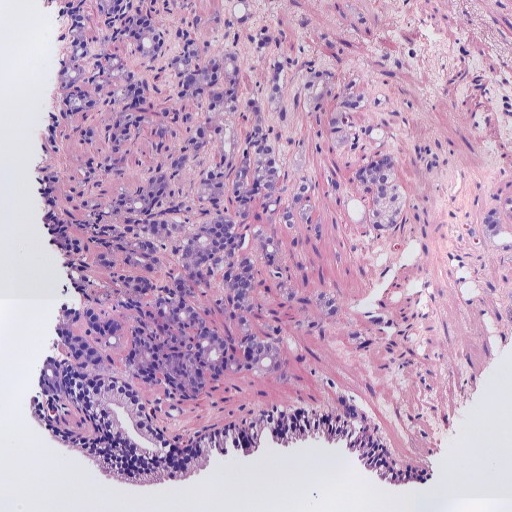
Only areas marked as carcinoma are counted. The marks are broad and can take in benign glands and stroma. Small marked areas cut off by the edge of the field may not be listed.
Prostate biopsy, hematoxylin and eosin, 10×.
Prostatic adenocarcinoma, Gleason pattern 4 in about 50% of the tissue.